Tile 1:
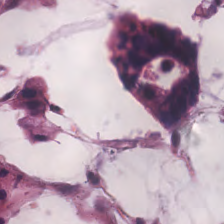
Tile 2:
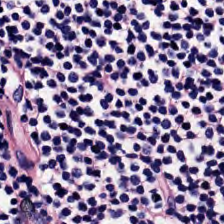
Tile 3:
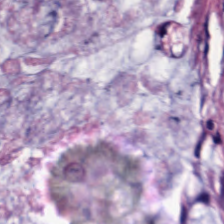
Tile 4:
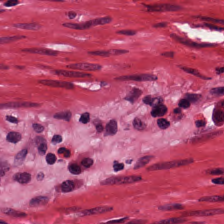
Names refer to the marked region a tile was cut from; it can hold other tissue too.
Tiles from H&E slides of gastric cancer.
Tile 1: mucus.
Tile 2: lymphocyte aggregate.
Tile 3: mucus.
Tile 4: muscle.